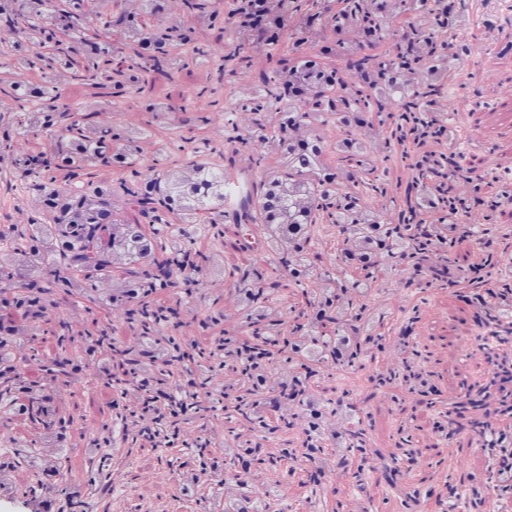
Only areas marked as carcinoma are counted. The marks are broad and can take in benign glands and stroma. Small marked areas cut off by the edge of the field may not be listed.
Prostate needle biopsy, H&E, 10×.
Adenocarcinoma of the prostate, Gleason pattern 5 in nearly all of the tissue.